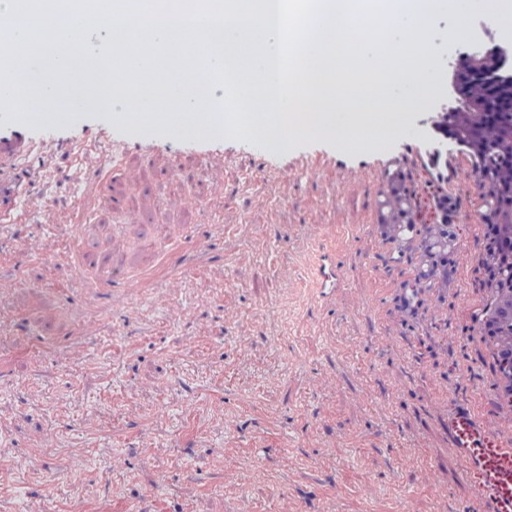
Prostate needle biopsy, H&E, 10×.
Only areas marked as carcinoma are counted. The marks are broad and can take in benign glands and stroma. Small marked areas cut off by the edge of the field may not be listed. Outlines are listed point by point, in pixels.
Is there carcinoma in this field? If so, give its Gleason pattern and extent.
Yes: adenocarcinoma, Gleason pattern 4.
Pattern 4 in about 15% of the tissue.
Pattern 4:
396,156 387,162 383,177 374,187 378,218 377,241 380,245 394,248 387,255 374,249 372,264 386,284 390,284 400,276 405,278 398,285 398,297 392,308 394,323 401,333 414,338 438,378 451,389 451,371 443,370 442,367 457,361 457,344 455,339 447,338 440,348 431,340 428,326 422,317 431,304 422,298 425,295 435,296 438,299 439,311 445,309 450,302 452,281 460,269 460,261 450,258 461,241 461,234 454,223 455,217 464,208 461,195 448,193 442,187 435,185 431,194 430,222 421,224 417,187 420,175 429,168 419,157 414,160 406,156
496,46 456,67 462,105 447,108 435,120 435,128 445,140 464,149 475,165 475,210 482,232 476,286 481,294 492,295 480,313 478,335 511,405 511,84 494,72 503,49